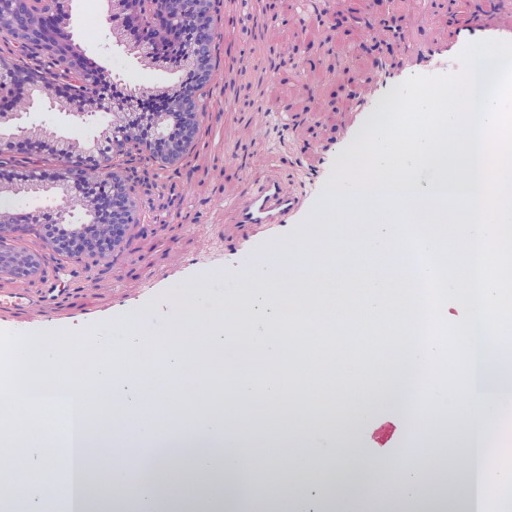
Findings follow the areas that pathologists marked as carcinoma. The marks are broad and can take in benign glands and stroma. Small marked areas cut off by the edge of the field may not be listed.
Prostate biopsy, hematoxylin and eosin, 10×.
Benign prostatic tissue; no carcinoma.